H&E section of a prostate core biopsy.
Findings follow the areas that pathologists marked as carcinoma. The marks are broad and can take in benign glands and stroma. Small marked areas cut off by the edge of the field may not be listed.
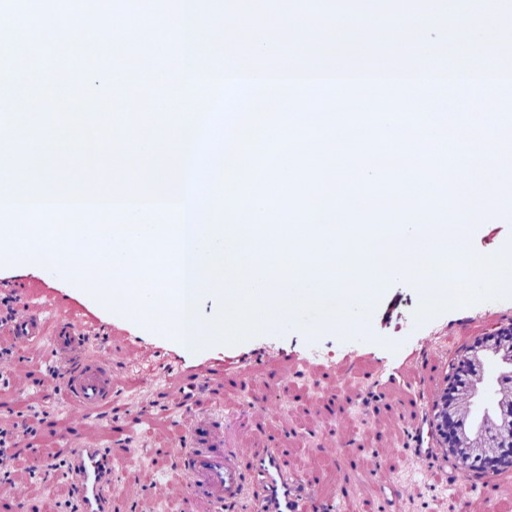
No carcinoma. Benign prostate.